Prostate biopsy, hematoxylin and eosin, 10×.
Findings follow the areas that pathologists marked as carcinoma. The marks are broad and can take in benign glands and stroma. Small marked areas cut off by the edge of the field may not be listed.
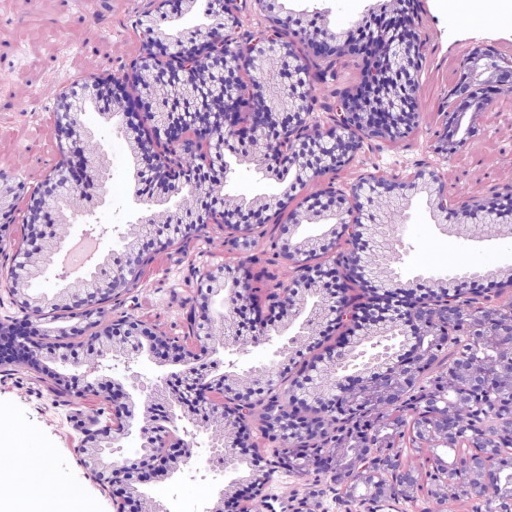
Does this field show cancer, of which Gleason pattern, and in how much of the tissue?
Yes: adenocarcinoma of the prostate, Gleason pattern 4.
Pattern 4 in about 15% of the tissue.
Cribriform pattern: absent.